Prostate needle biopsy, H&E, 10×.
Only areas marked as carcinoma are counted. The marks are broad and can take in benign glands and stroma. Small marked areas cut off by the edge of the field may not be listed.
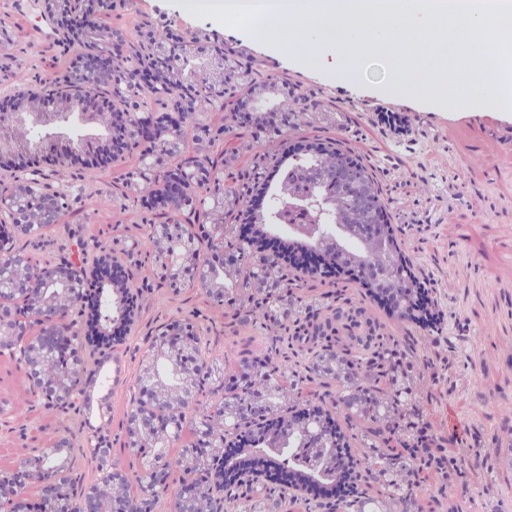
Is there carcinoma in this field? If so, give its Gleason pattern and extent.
Yes: adenocarcinoma, Gleason pattern 4.
Pattern 4 in about 60% of the tissue.
Cribriform pattern: absent.